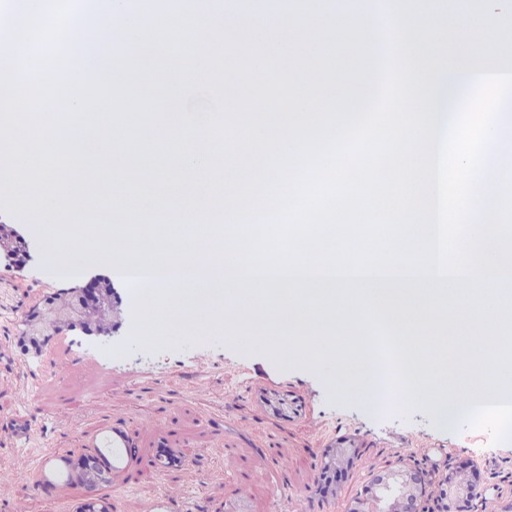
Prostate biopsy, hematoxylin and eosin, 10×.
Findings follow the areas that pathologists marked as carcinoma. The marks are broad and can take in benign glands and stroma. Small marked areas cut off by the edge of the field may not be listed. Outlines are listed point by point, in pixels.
Prostatic adenocarcinoma, Gleason pattern 3 in about 60% of the tissue.
Pattern 3:
0,486 0,511 511,511 511,466 326,431 302,402 266,386 250,393 259,450 252,497 195,507 186,499 193,452 169,433 118,417 86,424
110,291 54,293 0,279 0,463 21,456 44,438 41,421 18,417 15,405 45,358 81,337 115,327 122,317 122,303